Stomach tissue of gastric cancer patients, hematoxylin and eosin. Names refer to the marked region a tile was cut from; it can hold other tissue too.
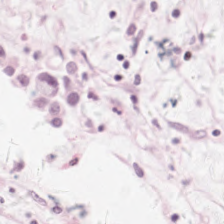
Region of mucus.
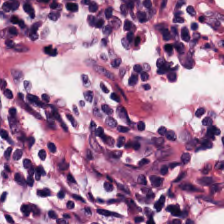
Region of lymphocyte aggregate.
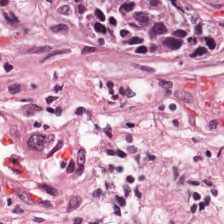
Region of stroma.
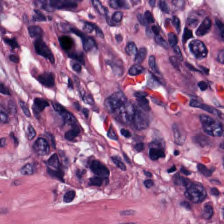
Region of tumor epithelium.